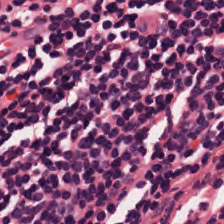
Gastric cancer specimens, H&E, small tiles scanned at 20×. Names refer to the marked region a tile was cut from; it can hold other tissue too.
Lymphocyte aggregate.